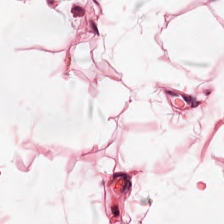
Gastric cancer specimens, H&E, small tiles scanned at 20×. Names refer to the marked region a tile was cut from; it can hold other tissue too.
Adipose tissue.
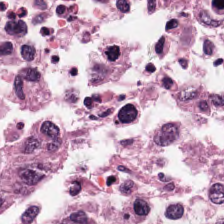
Tumor epithelium.
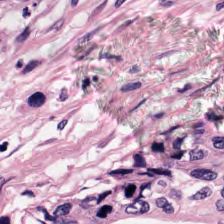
Stroma.
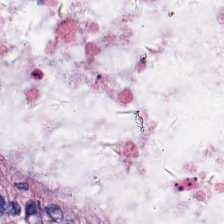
Mucin.